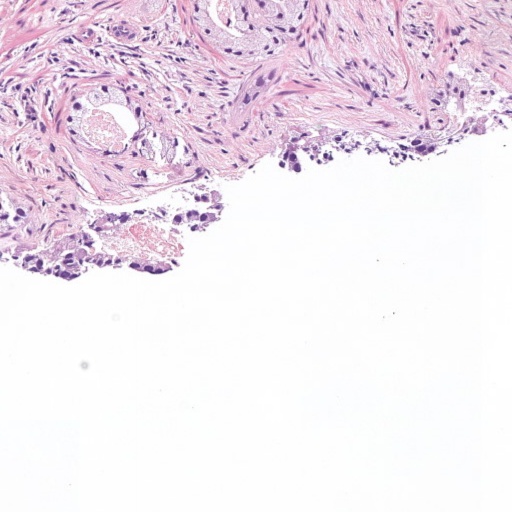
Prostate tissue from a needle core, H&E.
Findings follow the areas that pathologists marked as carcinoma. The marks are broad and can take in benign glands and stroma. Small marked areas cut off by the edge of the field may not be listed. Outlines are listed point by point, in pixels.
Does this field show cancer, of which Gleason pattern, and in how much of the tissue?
Yes: adenocarcinoma of the prostate, Gleason pattern 3.
Pattern 3 in about 70% of the tissue.
Pattern 3:
0,264 75,281 181,239 321,99 383,0 0,0